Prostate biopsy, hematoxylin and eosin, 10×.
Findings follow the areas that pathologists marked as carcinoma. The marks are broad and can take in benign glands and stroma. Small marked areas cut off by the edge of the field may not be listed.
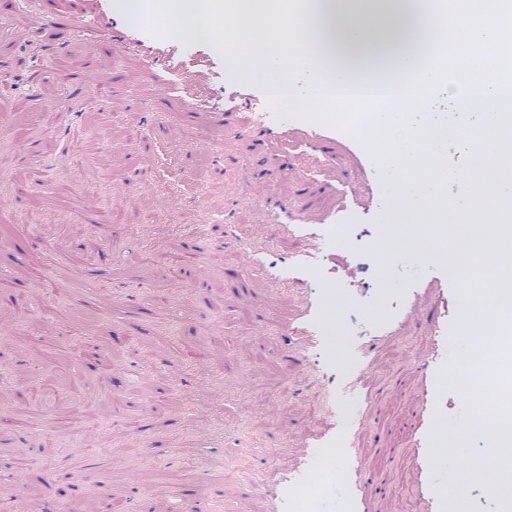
No carcinoma. Benign prostate.